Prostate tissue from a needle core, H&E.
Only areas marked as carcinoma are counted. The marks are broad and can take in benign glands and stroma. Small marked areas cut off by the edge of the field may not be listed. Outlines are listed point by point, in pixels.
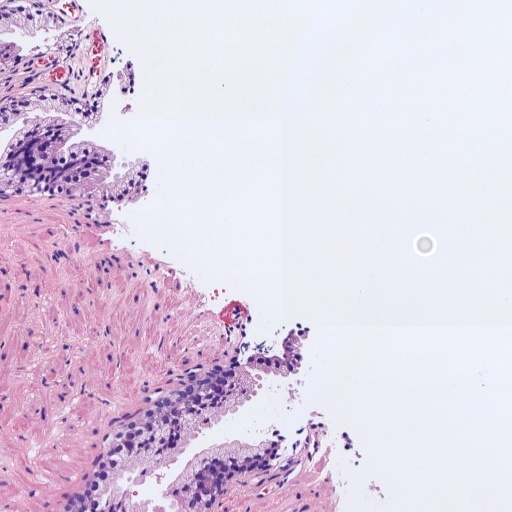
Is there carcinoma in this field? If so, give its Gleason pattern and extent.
No carcinoma. Benign prostate.